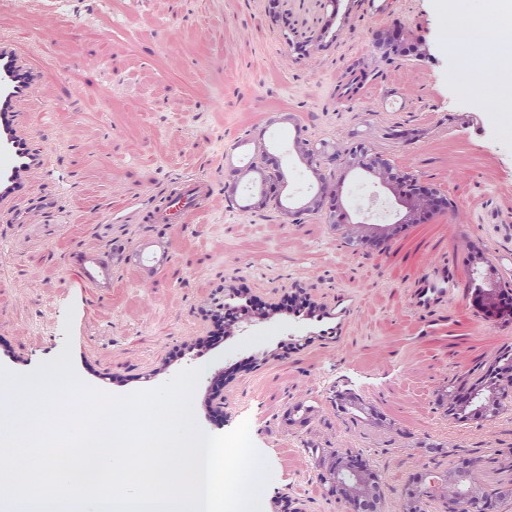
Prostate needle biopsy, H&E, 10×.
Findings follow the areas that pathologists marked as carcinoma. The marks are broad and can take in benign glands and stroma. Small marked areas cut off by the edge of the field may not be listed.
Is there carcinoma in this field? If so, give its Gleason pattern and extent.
Yes: prostatic adenocarcinoma, Gleason patterns 3 and 4.
Pattern 3 in about 15% and pattern 4 in about 10% of the tissue.